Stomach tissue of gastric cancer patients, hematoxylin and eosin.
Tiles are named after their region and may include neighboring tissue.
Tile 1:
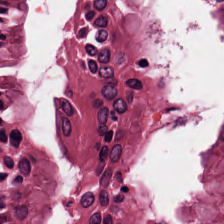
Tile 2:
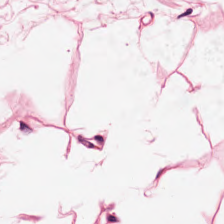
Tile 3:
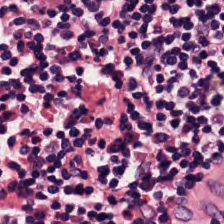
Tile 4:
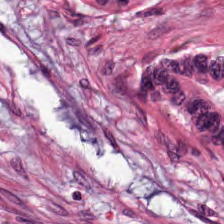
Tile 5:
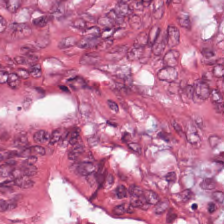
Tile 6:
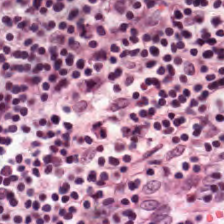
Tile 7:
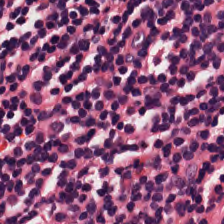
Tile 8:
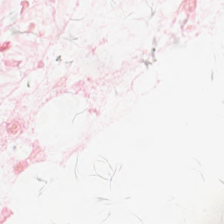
Tile 1: tumor epithelium.
Tile 2: adipose tissue.
Tile 3: lymphocyte aggregate.
Tile 4: stroma.
Tile 5: tumor epithelium.
Tile 6: lymphocyte aggregate.
Tile 7: lymphocyte aggregate.
Tile 8: mucus.